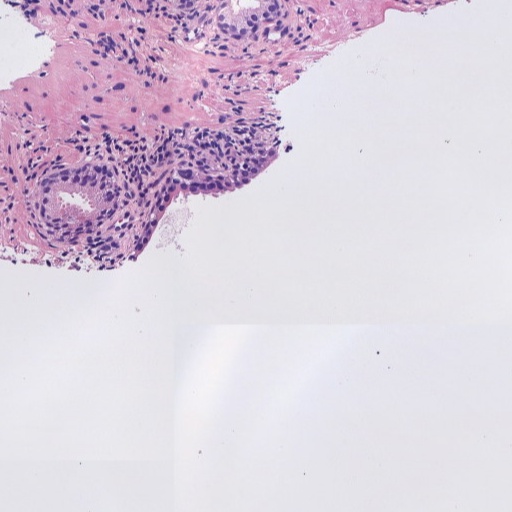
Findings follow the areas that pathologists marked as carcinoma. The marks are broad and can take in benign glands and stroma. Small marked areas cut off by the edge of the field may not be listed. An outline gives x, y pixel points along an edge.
Prostate tissue from a needle core, H&E.
Benign prostatic tissue; no carcinoma.